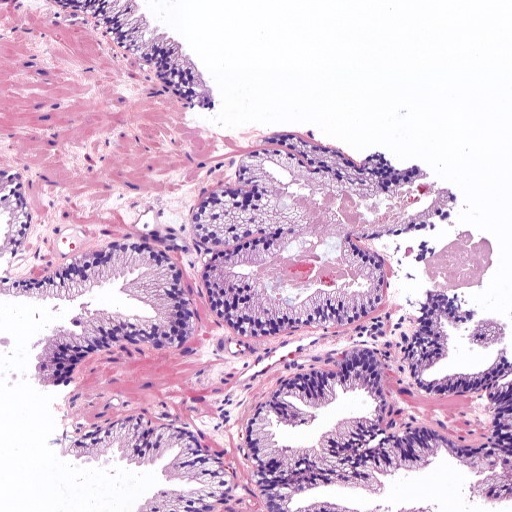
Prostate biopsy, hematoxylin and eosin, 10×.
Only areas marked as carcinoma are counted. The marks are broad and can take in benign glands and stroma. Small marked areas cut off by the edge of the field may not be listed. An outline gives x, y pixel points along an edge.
Prostatic adenocarcinoma, Gleason pattern 3 in about 80% of the tissue.
Pattern 3:
(17, 260) (11, 297) (76, 304) (29, 345) (60, 389) (48, 443) (157, 467) (133, 511) (433, 511) (384, 490) (436, 458) (511, 503) (511, 321) (468, 305) (494, 243) (416, 161) (200, 124) (116, 213)